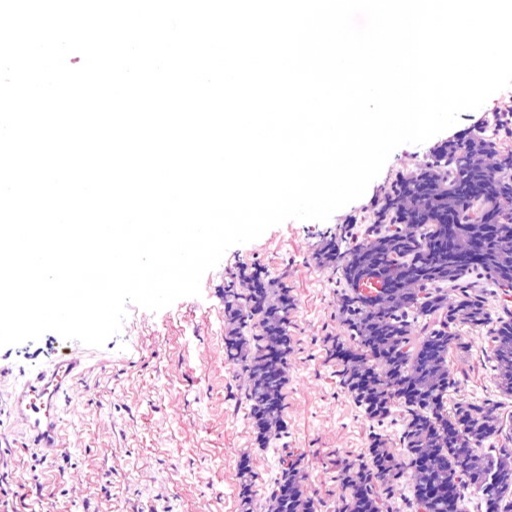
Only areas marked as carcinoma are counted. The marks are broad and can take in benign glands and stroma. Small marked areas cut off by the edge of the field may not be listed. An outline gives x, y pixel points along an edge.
Prostate tissue from a needle core, H&E.
Diagnosis: adenocarcinoma of the prostate
Gleason pattern 5: about 60% of the tissue
Pattern 5:
511,119 499,142 450,144 457,184 416,169 392,187 375,242 320,240 275,280 253,253 223,267 230,366 255,339 240,511 511,511